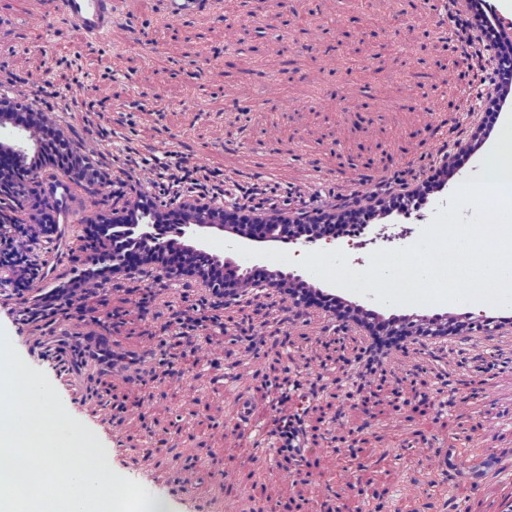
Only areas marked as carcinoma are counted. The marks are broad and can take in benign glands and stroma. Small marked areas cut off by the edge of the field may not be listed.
Prostate biopsy, hematoxylin and eosin, 10×.
No carcinoma. Benign prostate.